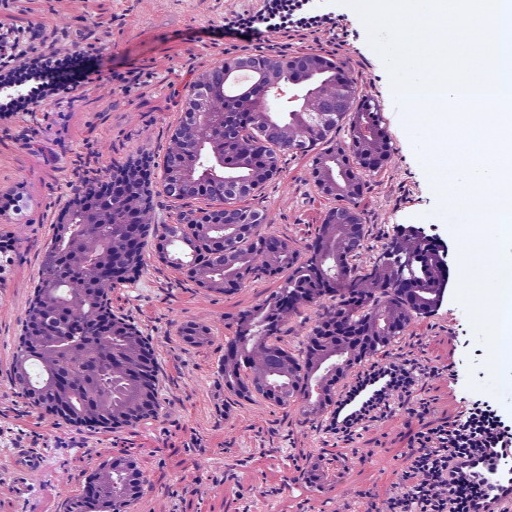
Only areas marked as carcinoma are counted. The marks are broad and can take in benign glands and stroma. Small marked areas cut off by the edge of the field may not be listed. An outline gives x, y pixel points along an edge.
H&E section of a prostate core biopsy.
Prostatic adenocarcinoma, Gleason pattern 4 in about 15% of the tissue.
Pattern 4:
130,145 54,193 44,208 34,278 8,326 2,357 11,392 41,424 100,435 153,424 163,408 163,339 129,296 145,267 154,208 145,164